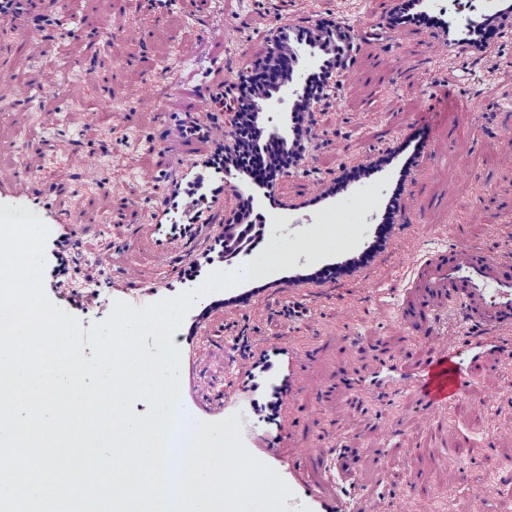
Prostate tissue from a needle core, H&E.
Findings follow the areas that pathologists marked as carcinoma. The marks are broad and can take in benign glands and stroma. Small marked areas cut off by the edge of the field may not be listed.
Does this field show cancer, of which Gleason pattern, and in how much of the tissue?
No carcinoma. Benign prostate.